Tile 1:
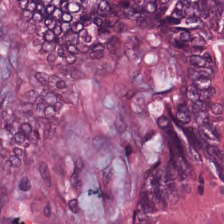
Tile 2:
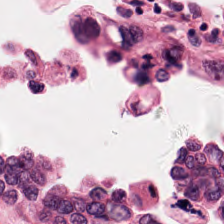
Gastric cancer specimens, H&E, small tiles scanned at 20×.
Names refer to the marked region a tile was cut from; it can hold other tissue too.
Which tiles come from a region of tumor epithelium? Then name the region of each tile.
Tiles 1 and 2.
Tile 1: tumor epithelium.
Tile 2: tumor epithelium.